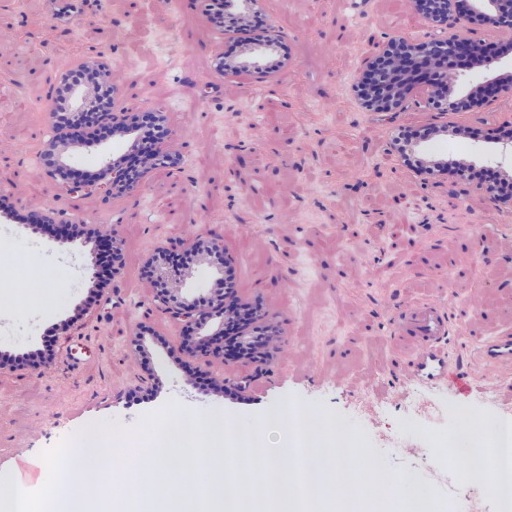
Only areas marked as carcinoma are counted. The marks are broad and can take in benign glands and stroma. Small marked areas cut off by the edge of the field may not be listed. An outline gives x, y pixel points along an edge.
H&E section of a prostate core biopsy.
No carcinoma. Benign prostate.